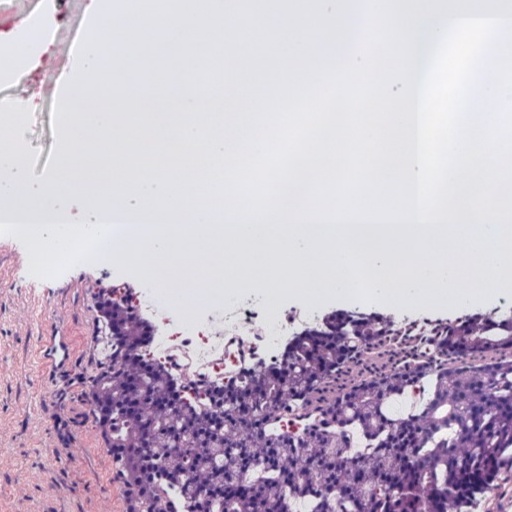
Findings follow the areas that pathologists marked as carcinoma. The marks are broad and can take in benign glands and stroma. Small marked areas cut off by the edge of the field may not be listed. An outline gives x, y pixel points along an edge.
Prostate needle biopsy, H&E, 10×.
Adenocarcinoma of the prostate, Gleason pattern 4 in about 65% of the tissue.
There is a cribriform component.
Pattern 4:
47,412 64,447 95,427 123,511 471,511 511,449 511,324 336,311 275,365 196,379 113,275 90,288 110,353